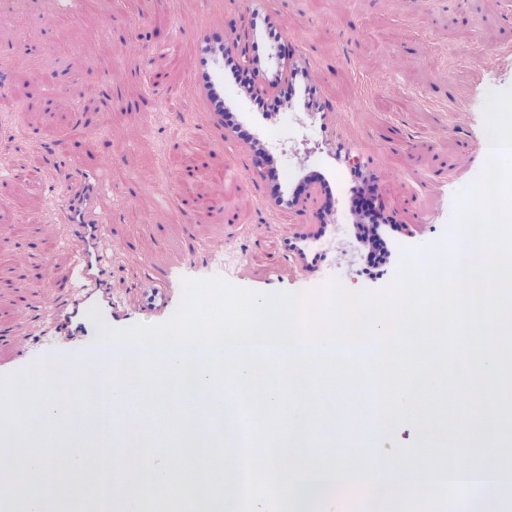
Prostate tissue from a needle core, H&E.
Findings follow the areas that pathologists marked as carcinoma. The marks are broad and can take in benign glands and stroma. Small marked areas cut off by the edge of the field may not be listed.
Benign prostatic tissue; no carcinoma.